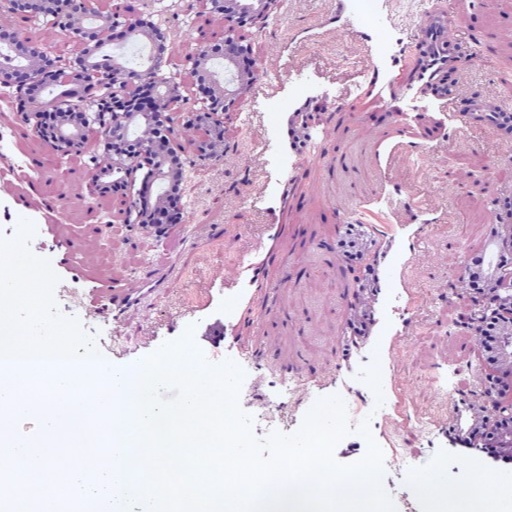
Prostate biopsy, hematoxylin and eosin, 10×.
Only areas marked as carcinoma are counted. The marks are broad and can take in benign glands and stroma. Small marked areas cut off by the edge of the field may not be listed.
Adenocarcinoma of the prostate, Gleason pattern 4 in about 35% of the tissue.